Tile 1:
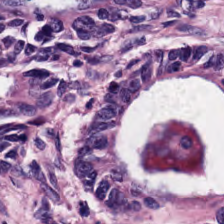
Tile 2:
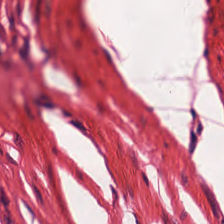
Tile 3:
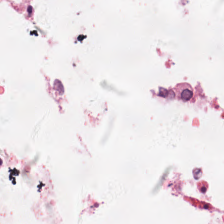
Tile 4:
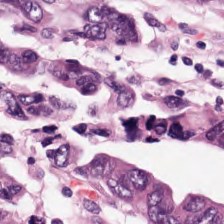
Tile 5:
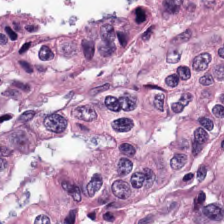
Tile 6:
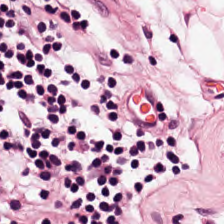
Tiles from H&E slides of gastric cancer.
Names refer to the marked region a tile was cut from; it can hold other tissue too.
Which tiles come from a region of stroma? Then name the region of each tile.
None of them.
Tile 1: tumor epithelium.
Tile 2: muscle.
Tile 3: mucus.
Tile 4: tumor epithelium.
Tile 5: tumor epithelium.
Tile 6: lymphocyte aggregate.